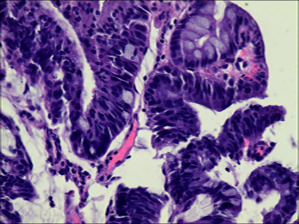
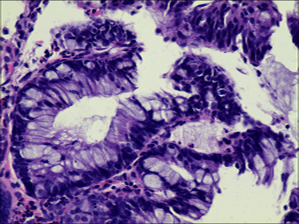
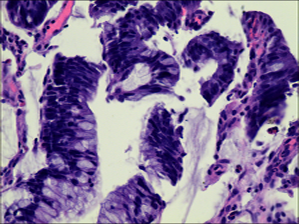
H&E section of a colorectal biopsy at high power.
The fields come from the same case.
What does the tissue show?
High-grade dysplasia (intraepithelial neoplasia).